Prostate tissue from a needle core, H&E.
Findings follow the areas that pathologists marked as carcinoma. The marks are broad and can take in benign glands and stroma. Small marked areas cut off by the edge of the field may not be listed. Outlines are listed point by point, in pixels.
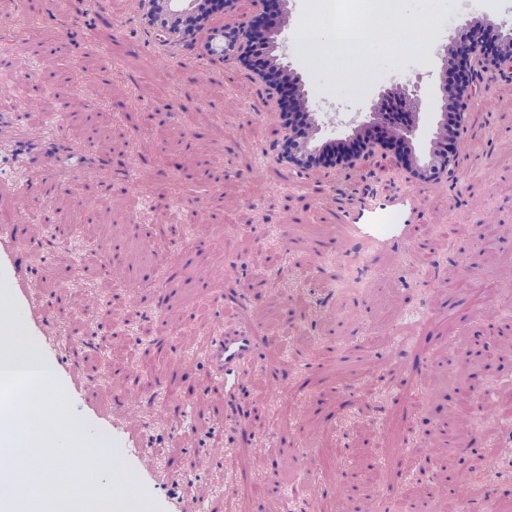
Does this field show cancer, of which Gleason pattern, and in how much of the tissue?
No carcinoma. Benign prostate.